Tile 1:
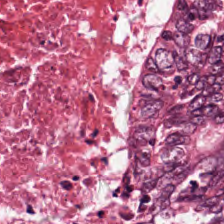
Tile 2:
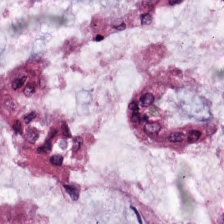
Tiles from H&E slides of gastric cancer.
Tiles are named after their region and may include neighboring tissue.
Tile 1: debris.
Tile 2: mucus.